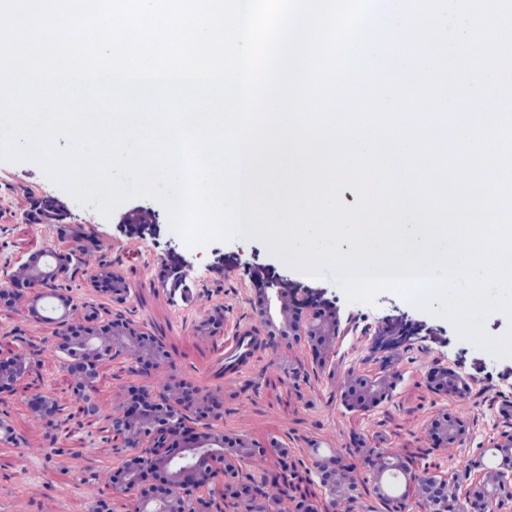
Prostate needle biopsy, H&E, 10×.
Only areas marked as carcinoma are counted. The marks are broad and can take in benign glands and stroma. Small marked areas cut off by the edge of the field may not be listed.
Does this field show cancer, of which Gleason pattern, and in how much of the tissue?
Yes: adenocarcinoma, Gleason pattern 4.
Pattern 4 in nearly all of the tissue.
Cribriform pattern: absent.